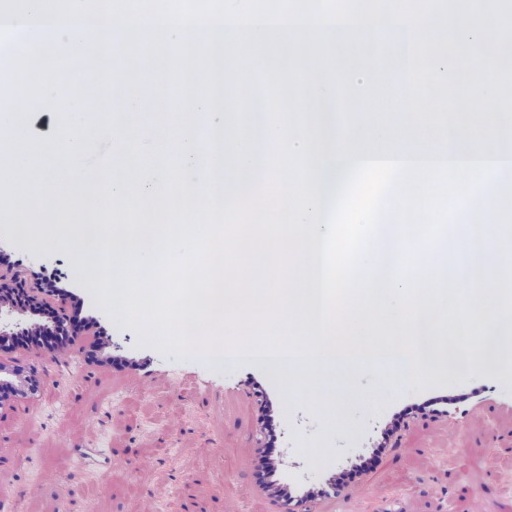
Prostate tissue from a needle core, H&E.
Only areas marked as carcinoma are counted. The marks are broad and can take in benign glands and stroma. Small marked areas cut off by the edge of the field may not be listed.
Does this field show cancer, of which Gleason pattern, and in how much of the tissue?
Benign prostatic tissue; no carcinoma.